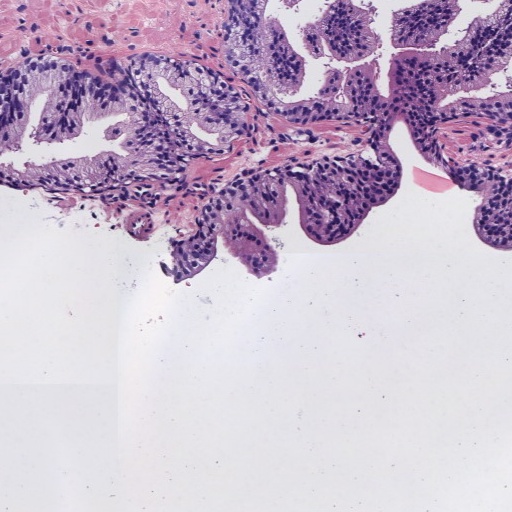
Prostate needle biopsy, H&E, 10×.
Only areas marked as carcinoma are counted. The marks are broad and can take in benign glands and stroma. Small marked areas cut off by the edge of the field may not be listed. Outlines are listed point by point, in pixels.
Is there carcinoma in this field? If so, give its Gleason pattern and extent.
Benign prostatic tissue; no carcinoma.